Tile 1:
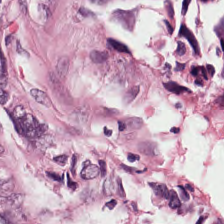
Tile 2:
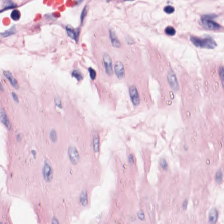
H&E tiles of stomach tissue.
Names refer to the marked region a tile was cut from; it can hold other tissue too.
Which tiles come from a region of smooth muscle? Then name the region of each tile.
Tile 2.
Tile 1: tumor epithelium.
Tile 2: smooth muscle.